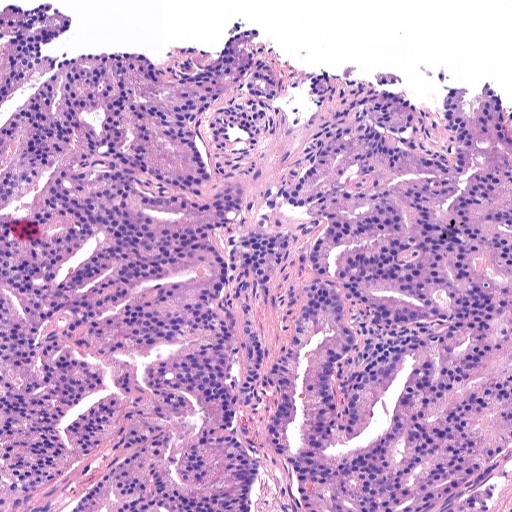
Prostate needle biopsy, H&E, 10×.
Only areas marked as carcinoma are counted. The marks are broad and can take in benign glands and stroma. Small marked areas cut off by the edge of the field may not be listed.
Prostatic adenocarcinoma, Gleason pattern 4 in nearly all of the tissue.